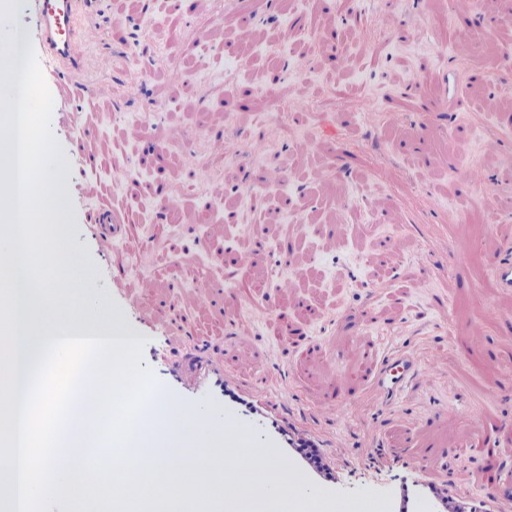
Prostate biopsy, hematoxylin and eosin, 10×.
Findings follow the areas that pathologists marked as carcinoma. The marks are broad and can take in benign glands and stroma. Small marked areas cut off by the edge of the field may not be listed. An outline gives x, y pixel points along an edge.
No carcinoma. Benign prostate.